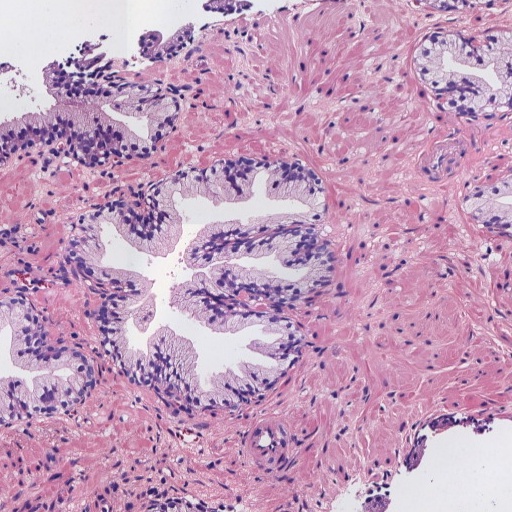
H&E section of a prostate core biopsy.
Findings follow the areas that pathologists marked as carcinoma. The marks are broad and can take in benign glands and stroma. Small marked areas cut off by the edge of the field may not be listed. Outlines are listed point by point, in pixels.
No carcinoma. Benign prostate.